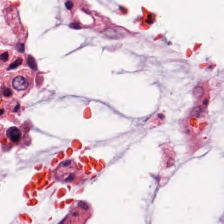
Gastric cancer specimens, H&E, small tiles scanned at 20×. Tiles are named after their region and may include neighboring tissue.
Tissue type: mucin.
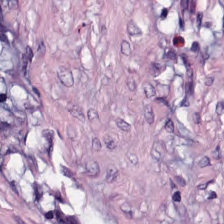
Tissue type: stroma.
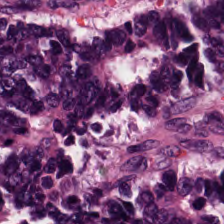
Tissue type: tumor epithelium.
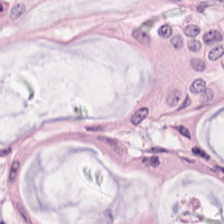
Tissue type: mucin.
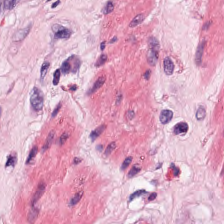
Tissue type: smooth muscle.
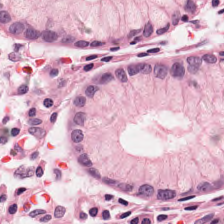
Tissue type: normal gastric mucosa.